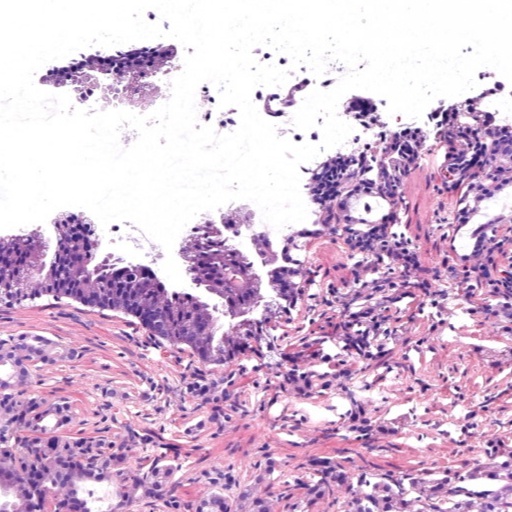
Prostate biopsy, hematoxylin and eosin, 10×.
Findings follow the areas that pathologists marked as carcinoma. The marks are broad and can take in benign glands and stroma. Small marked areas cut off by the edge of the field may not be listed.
Diagnosis: prostatic adenocarcinoma
Gleason pattern 4: about 10% of the tissue